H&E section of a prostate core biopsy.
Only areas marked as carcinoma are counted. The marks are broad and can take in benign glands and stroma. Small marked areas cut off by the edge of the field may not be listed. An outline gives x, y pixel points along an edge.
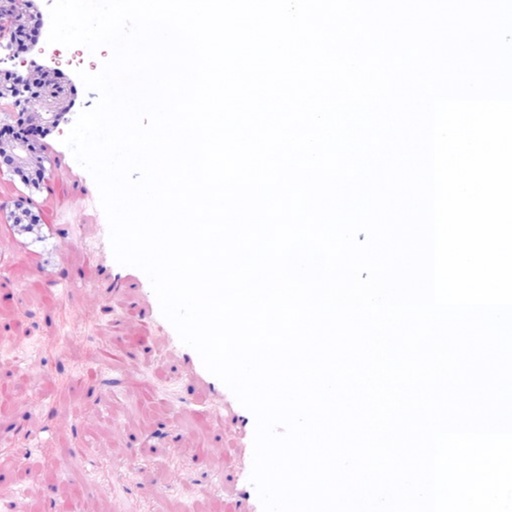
Adenocarcinoma of the prostate, Gleason pattern 3 in about 25% of the tissue.
Pattern 3:
0,0 0,272 17,268 56,293 71,261 52,215 49,153 74,98 41,63 44,1